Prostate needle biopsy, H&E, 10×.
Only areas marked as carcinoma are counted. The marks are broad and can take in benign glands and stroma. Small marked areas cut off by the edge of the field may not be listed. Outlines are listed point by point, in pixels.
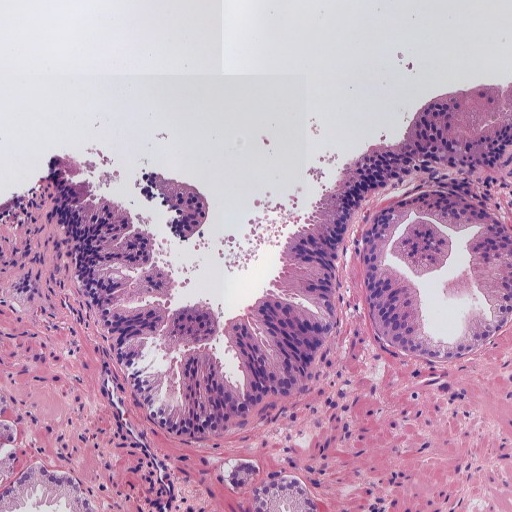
Adenocarcinoma of the prostate, Gleason pattern 3 in under 5% of the tissue.
Pattern 3:
(0, 373) (0, 511) (100, 511) (96, 495) (74, 473) (37, 462) (14, 389)